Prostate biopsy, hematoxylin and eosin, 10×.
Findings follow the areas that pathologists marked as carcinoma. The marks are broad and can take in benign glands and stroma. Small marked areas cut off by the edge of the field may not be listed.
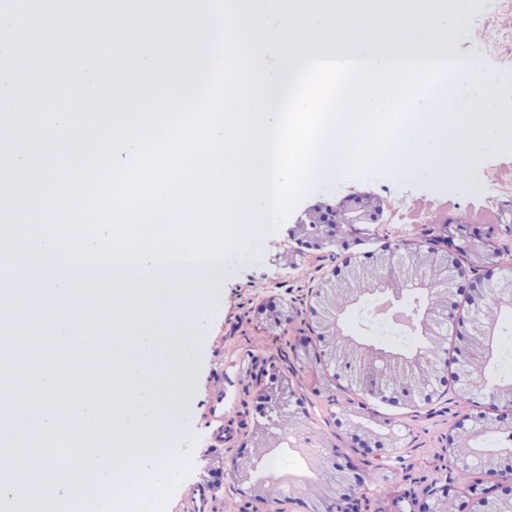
Adenocarcinoma, Gleason pattern 3 in about 60% and pattern 4 in about 10% of the tissue.